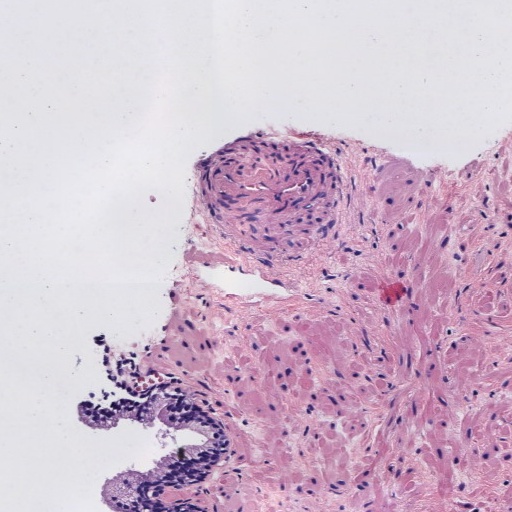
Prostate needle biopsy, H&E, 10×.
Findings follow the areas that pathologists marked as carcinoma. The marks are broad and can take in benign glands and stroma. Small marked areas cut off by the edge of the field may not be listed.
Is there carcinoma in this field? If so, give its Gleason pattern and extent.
No carcinoma. Benign prostate.